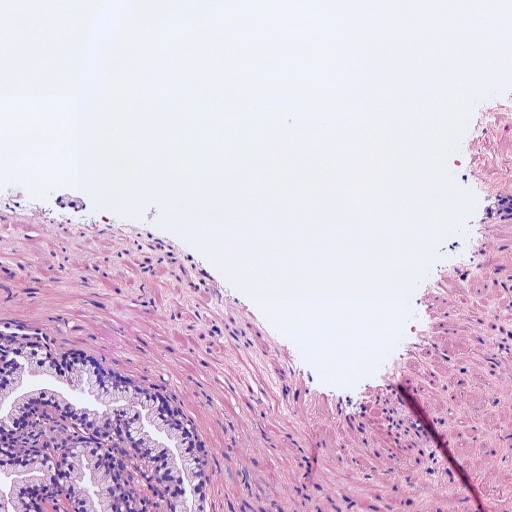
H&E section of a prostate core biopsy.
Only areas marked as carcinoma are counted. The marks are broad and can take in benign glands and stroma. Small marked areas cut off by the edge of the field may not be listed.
Benign prostatic tissue; no carcinoma.